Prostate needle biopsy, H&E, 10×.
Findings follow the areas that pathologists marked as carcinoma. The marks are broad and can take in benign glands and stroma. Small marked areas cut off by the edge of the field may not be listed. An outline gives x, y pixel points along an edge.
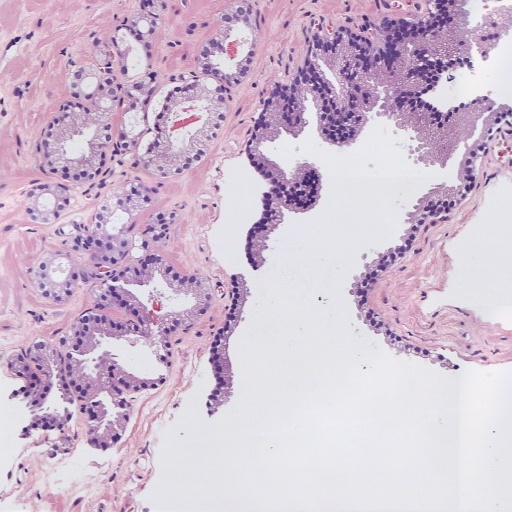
Diagnosis: adenocarcinoma of the prostate
Gleason pattern 3: about 40% of the tissue
Pattern 3:
288,0 220,4 176,70 160,65 165,22 152,4 87,38 88,58 74,61 67,95 37,129 46,178 30,184 22,211 53,230 28,271 35,300 58,309 81,287 91,294 61,326 7,343 3,368 17,382 8,397 27,412 20,435 63,430 79,411 81,446 106,456 128,438 134,398 174,376 174,335 206,320 212,289 172,263 179,213 165,208 163,187 212,147 250,70 261,18